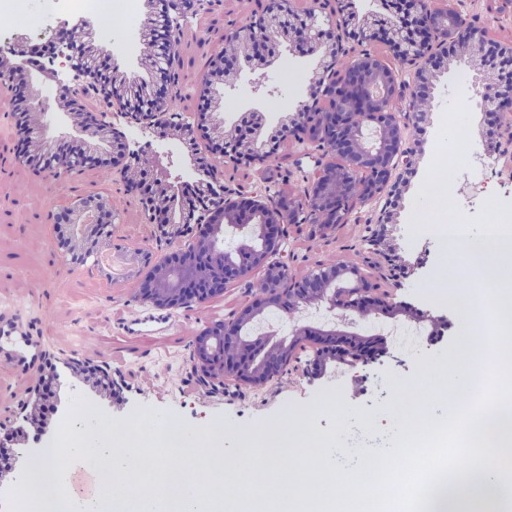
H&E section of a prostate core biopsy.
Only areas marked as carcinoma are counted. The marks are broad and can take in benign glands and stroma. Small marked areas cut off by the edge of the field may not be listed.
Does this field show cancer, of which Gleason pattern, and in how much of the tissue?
Yes: adenocarcinoma of the prostate, Gleason pattern 3.
Pattern 3 in about 20% of the tissue.